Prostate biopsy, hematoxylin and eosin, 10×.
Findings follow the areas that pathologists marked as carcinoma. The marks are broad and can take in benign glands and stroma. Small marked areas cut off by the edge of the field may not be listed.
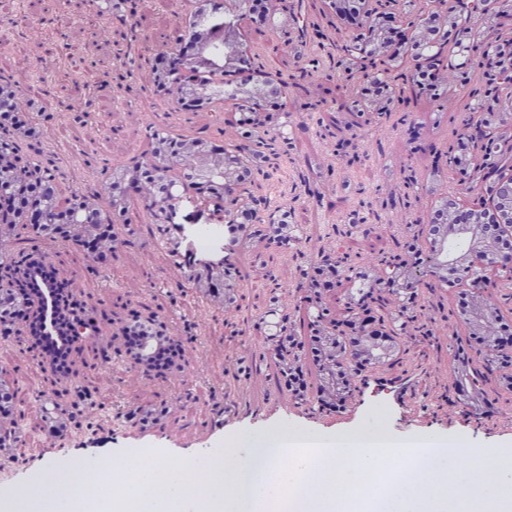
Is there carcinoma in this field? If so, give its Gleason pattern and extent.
Yes: adenocarcinoma, Gleason pattern 4.
Pattern 4 in nearly all of the tissue.
No cribriform glands.